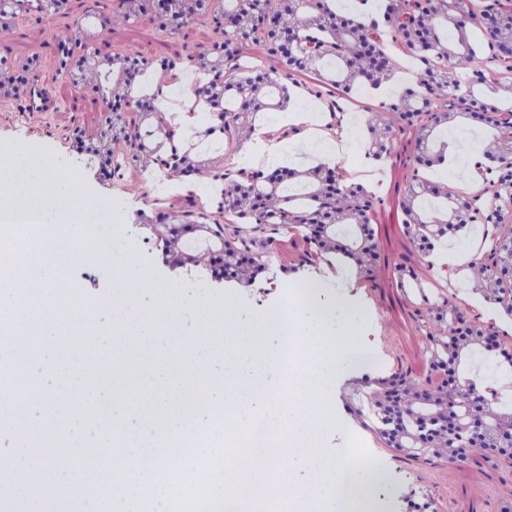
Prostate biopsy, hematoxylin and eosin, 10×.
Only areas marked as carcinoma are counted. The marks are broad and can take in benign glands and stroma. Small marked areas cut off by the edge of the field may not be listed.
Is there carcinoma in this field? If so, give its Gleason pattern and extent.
Yes: prostatic adenocarcinoma, Gleason pattern 4.
Pattern 4 in nearly all of the tissue.